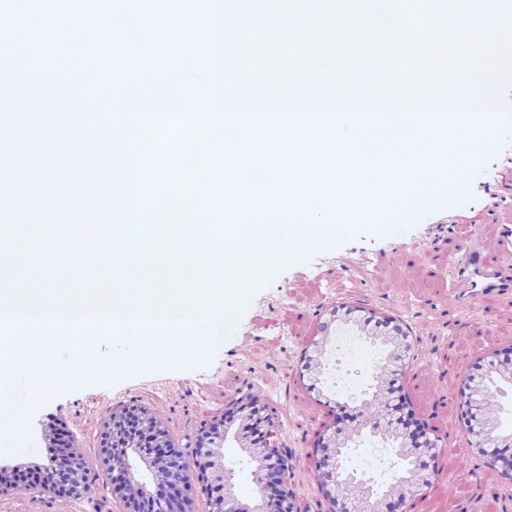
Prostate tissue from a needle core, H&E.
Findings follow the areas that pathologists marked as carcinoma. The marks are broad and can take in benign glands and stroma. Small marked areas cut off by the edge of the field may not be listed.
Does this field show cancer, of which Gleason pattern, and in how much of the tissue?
Benign prostatic tissue; no carcinoma.